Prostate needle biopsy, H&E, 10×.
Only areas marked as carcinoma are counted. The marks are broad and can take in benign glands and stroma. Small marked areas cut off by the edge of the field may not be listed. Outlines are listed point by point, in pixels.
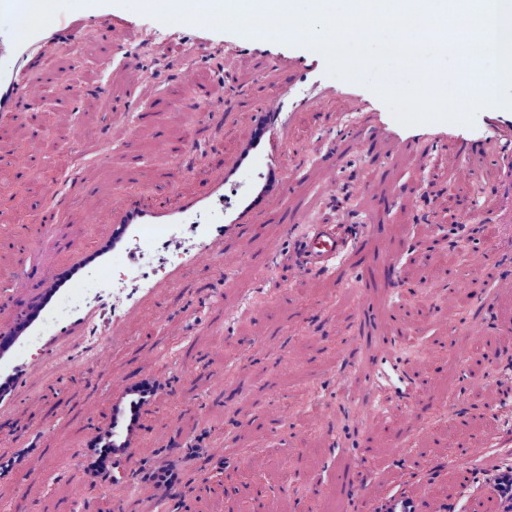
No carcinoma. Benign prostate.